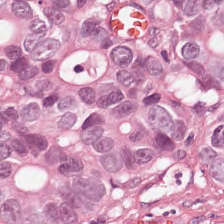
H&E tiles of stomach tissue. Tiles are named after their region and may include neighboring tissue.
Tissue class: tumor epithelium.
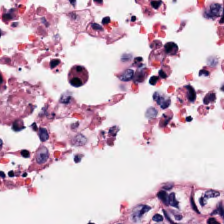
Tissue class: debris.